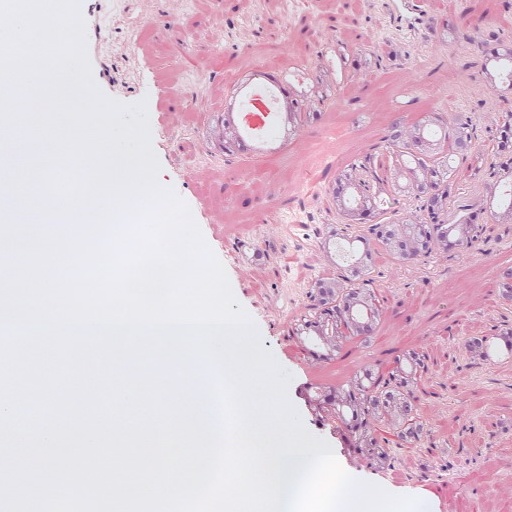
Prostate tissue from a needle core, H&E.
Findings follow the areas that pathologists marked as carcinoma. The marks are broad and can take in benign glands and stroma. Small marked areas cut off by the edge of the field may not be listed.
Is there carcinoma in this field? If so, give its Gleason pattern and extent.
Yes: adenocarcinoma, Gleason pattern 4.
Pattern 4 in about 55% of the tissue.
Cribriform pattern: absent.